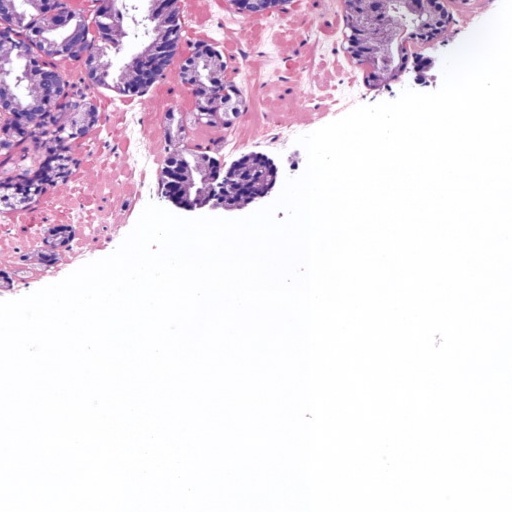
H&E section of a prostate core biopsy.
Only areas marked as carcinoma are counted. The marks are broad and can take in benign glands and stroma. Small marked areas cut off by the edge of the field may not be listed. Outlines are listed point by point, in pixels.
Prostatic adenocarcinoma, Gleason pattern 3 in about 40% of the tissue.
Pattern 3:
0,107 48,136 96,138 164,94 206,23 304,0 0,0
332,48 359,94 380,95 430,40 471,15 482,0 328,0